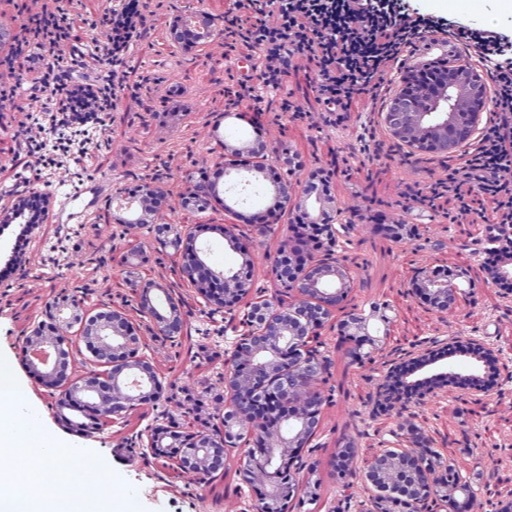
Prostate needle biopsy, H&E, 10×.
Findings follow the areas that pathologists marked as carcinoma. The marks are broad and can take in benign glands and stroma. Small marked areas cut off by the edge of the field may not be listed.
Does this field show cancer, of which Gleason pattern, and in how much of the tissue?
Yes: adenocarcinoma, Gleason patterns 3 and 4.
Pattern 3 in about 20% and pattern 4 in about 10% of the tissue.